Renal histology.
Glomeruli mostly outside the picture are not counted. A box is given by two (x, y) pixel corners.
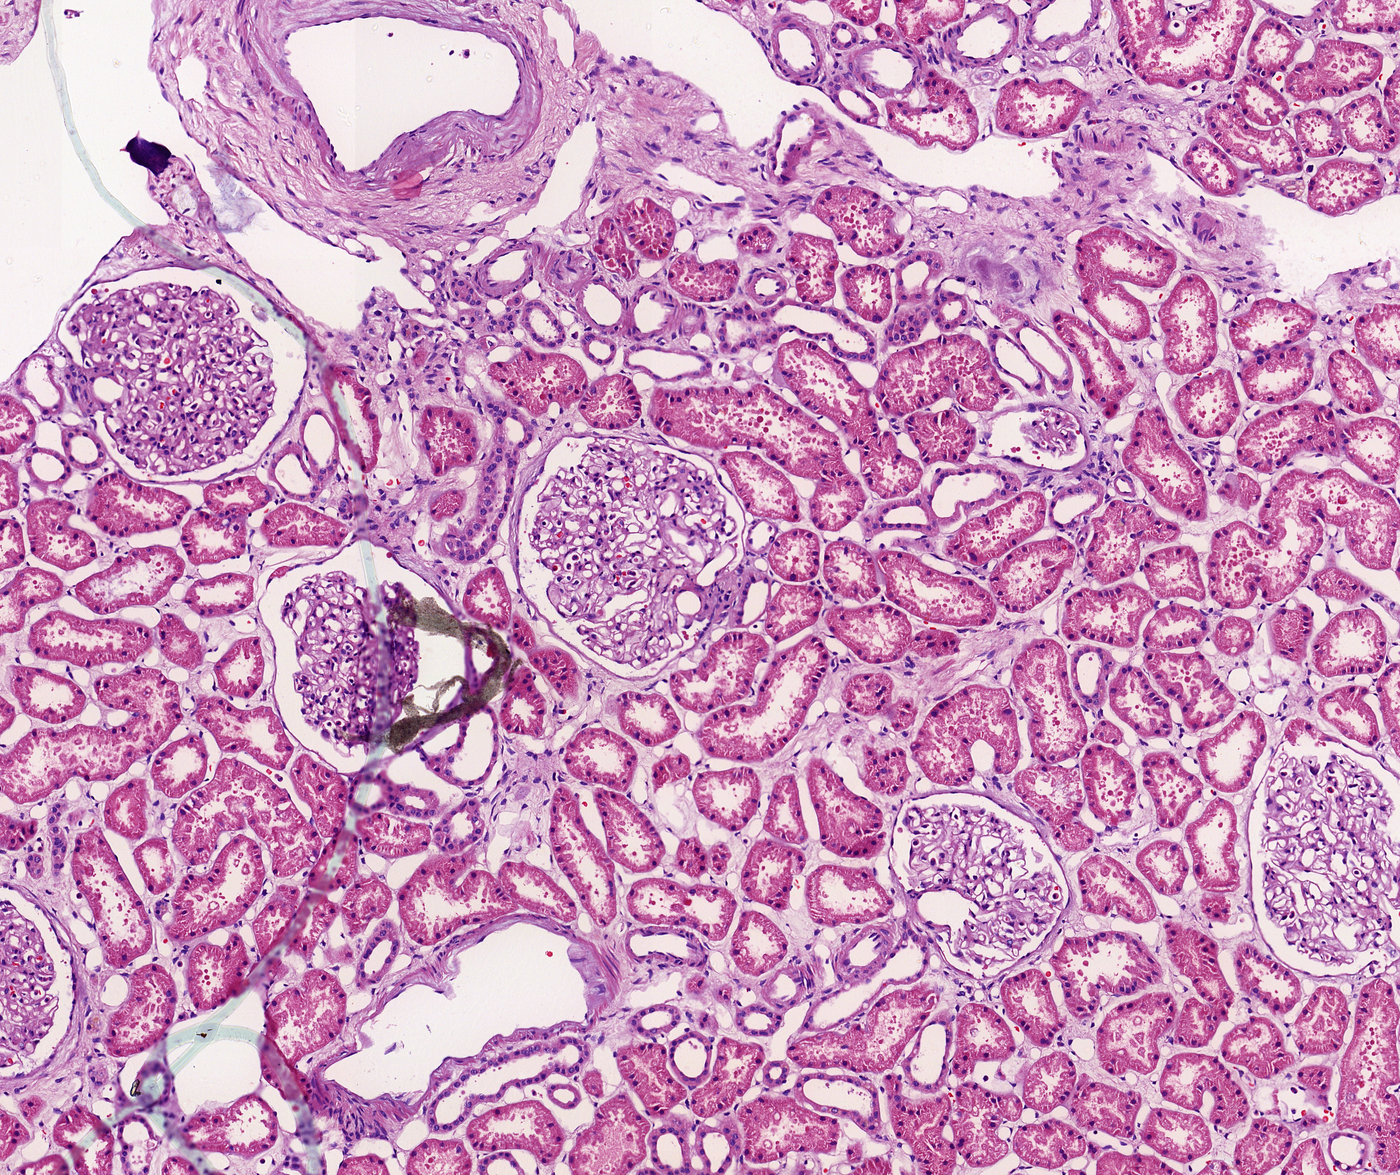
7 glomeruli, none sclerosed.
Normal:
- (0, 873)-(89, 1082) (cut by the edge)
- (54, 256)-(310, 493)
- (256, 531)-(474, 775)
- (501, 428)-(750, 677)
- (887, 786)-(1078, 980)
- (984, 403)-(1095, 481)
- (1244, 731)-(1399, 986) (cut by the edge)